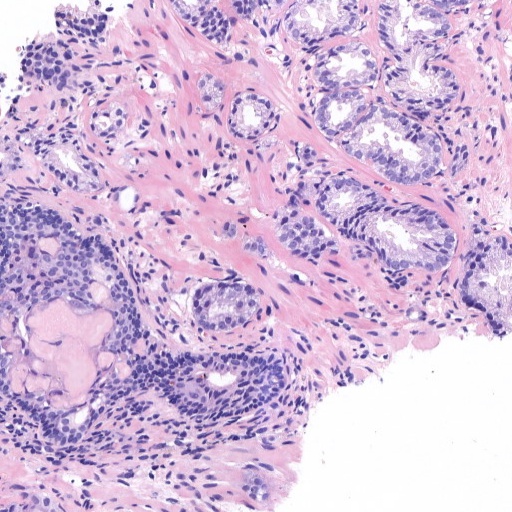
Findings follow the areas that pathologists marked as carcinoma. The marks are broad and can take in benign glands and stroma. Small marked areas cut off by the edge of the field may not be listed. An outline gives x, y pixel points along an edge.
Prostate biopsy, hematoxylin and eosin, 10×.
Diagnosis: adenocarcinoma of the prostate
Gleason pattern 3: about 50% of the tissue
Pattern 3:
(0, 120) (0, 186) (33, 171) (194, 255) (186, 313) (199, 331) (262, 316) (284, 260) (324, 268) (339, 253) (380, 272) (433, 269) (482, 327) (511, 336) (511, 230) (456, 224) (424, 194) (473, 167) (472, 101) (453, 55) (479, 0) (127, 0) (116, 95) (94, 96) (74, 122)